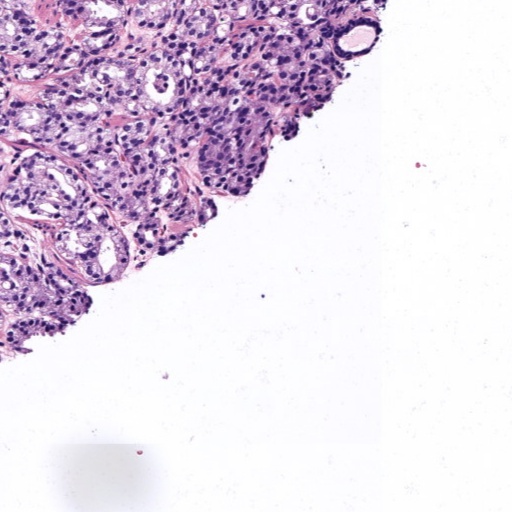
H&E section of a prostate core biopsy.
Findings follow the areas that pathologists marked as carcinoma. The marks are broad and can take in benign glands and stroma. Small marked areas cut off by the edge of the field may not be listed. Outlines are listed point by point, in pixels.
Adenocarcinoma, Gleason pattern 4 in nearly all of the tissue.
Cribriform pattern: absent.
Pattern 4:
0,363 55,306 143,265 384,1 0,0